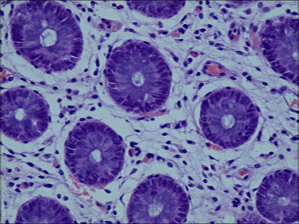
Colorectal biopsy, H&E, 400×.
Findings: benign colorectal glands without dysplasia.